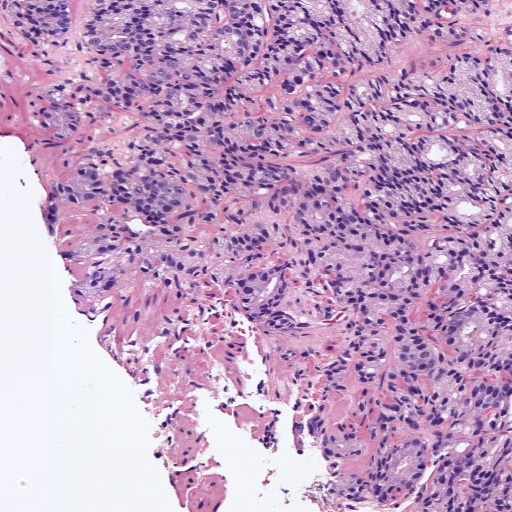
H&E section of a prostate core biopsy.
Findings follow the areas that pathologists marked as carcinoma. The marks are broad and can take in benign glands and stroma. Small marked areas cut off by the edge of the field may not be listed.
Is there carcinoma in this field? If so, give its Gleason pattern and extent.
Yes: adenocarcinoma of the prostate, Gleason pattern 4.
Pattern 4 in nearly all of the tissue.